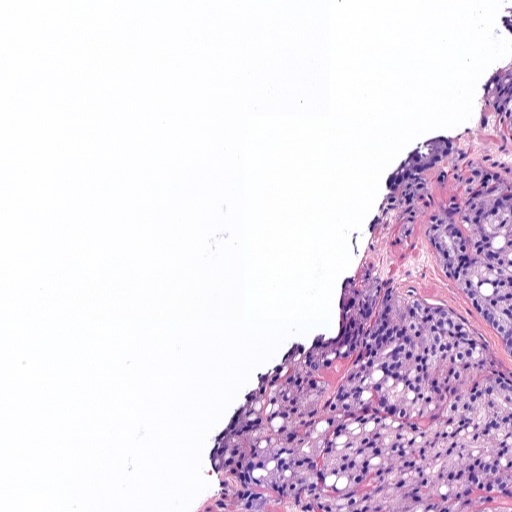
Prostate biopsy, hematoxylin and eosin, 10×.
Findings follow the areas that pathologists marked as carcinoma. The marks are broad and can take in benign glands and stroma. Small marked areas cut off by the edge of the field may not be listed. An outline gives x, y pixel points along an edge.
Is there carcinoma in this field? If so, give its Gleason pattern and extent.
Yes: adenocarcinoma of the prostate, Gleason pattern 4.
Pattern 4 in about 80% of the tissue.
Pattern 4:
506,366 460,314 435,299 395,307 366,277 343,339 302,359 241,418 212,511 511,511
511,69 492,84 483,122 425,180 422,234 444,283 495,333 511,362